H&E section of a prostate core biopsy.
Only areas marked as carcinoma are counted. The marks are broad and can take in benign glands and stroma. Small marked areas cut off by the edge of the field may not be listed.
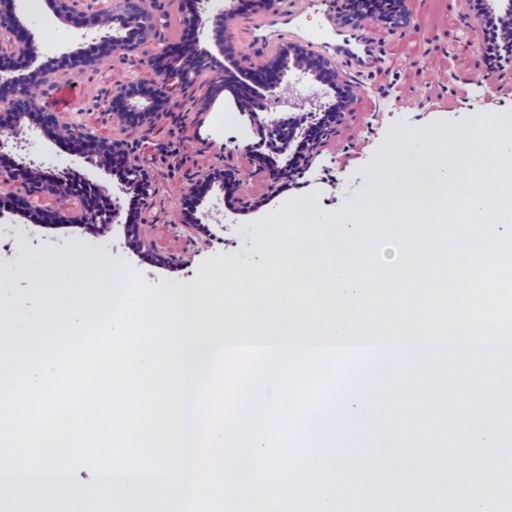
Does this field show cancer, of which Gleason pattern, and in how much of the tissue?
Benign prostatic tissue; no carcinoma.